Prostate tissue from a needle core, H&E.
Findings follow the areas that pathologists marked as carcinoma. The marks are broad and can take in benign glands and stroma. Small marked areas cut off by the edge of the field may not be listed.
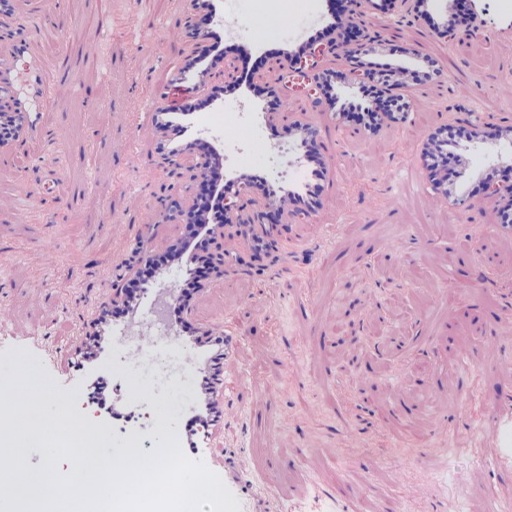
No carcinoma. Benign prostate.